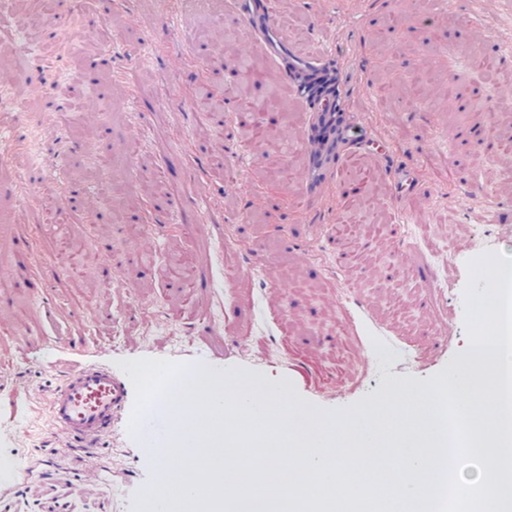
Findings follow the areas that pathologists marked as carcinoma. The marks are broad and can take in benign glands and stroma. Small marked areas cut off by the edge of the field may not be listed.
H&E section of a prostate core biopsy.
Benign prostatic tissue; no carcinoma.